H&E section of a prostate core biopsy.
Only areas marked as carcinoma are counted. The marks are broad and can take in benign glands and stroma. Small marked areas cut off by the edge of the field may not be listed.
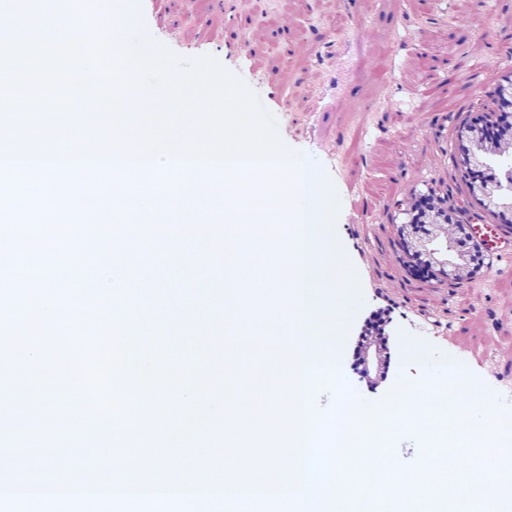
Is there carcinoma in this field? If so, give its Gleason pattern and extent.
No carcinoma. Benign prostate.